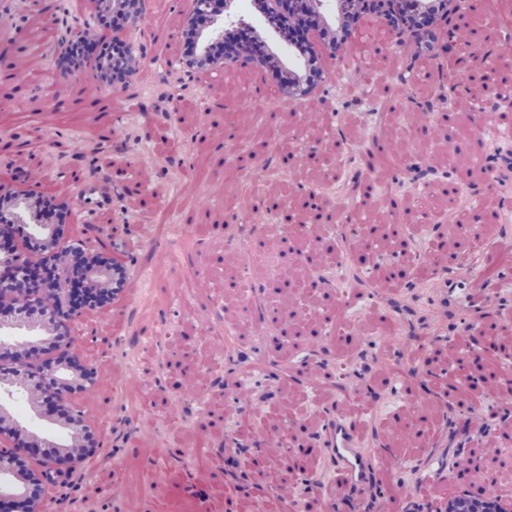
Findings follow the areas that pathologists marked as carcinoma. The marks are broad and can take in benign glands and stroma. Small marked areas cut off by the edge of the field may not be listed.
Prostate tissue from a needle core, H&E.
No carcinoma. Benign prostate.